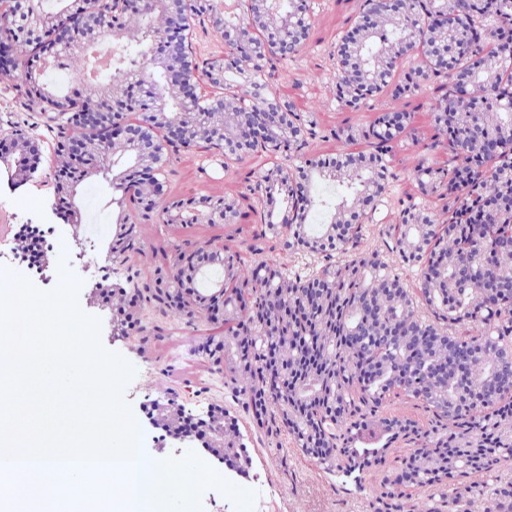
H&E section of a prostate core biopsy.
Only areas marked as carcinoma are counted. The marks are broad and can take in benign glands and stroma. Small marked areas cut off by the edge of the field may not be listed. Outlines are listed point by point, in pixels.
Prostatic adenocarcinoma, Gleason pattern 4 in about 45% of the tissue.
Pattern 4:
345,0 334,72 420,145 393,254 280,279 226,326 277,480 258,511 511,511 511,0